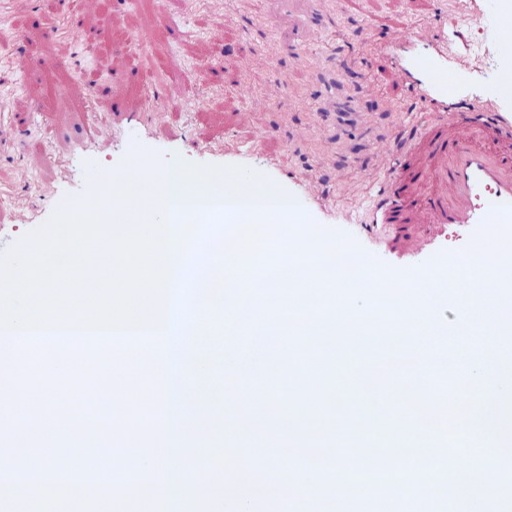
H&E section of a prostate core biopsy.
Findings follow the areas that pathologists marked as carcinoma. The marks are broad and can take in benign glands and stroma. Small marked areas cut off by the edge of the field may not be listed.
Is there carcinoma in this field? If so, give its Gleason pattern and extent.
Benign prostatic tissue; no carcinoma.